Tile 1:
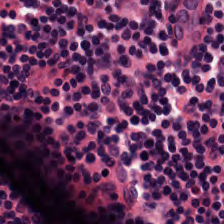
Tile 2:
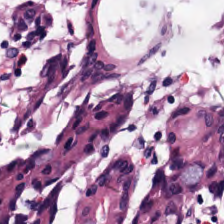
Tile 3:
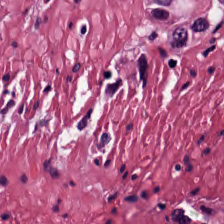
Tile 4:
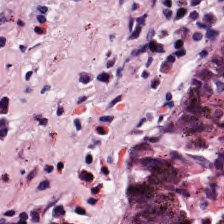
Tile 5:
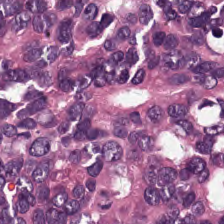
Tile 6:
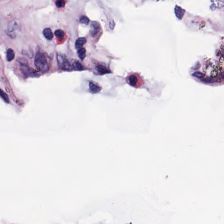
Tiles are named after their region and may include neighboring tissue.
Tiles from H&E slides of gastric cancer.
Tile 1: lymphocyte aggregate.
Tile 2: tumor epithelium.
Tile 3: muscle.
Tile 4: debris.
Tile 5: tumor epithelium.
Tile 6: mucus.